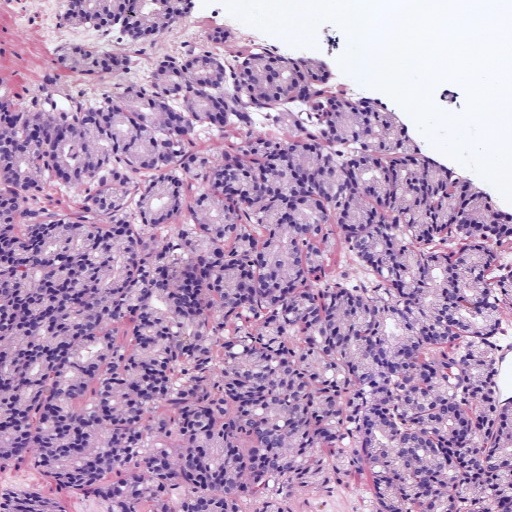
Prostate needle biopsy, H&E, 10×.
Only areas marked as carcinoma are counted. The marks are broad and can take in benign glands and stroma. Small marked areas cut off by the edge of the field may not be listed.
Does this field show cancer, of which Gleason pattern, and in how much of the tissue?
Yes: adenocarcinoma, Gleason pattern 4.
Pattern 4 in nearly all of the tissue.